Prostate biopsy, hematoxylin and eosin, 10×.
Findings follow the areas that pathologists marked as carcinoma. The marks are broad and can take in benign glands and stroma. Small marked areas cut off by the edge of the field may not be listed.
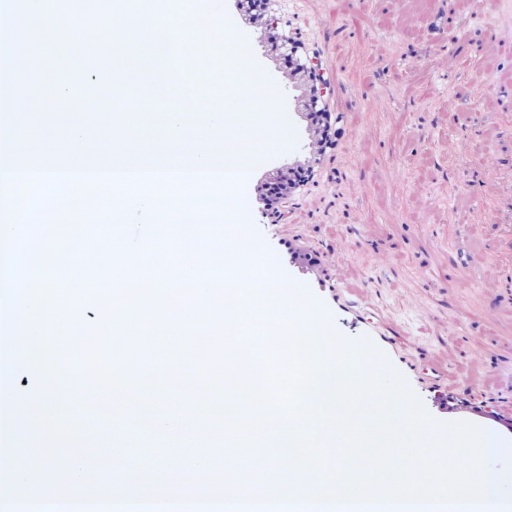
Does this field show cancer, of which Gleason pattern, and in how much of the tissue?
No carcinoma. Benign prostate.